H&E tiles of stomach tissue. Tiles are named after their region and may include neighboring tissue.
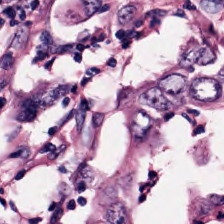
Tumor epithelium.